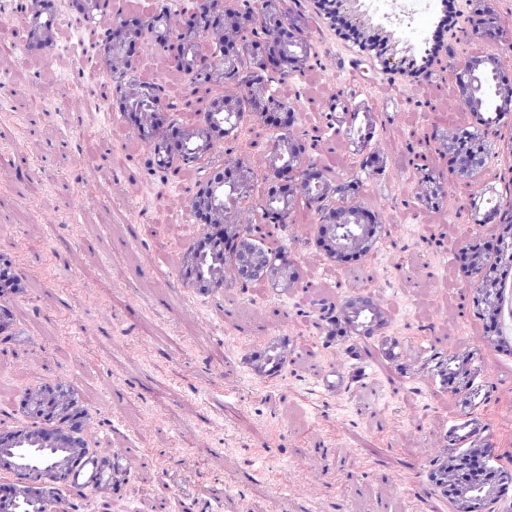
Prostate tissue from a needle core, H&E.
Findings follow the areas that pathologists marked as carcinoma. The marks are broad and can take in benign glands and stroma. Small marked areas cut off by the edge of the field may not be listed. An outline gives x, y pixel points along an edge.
Adenocarcinoma of the prostate, Gleason pattern 3 in about 60% of the tissue.
Pattern 3:
0,245 0,511 74,511 80,504 83,511 111,509 141,487 146,467 132,448 97,427 65,366 40,362 21,347 16,323 33,282 28,267
0,0 4,43 36,66 71,50 117,147 178,200 157,255 176,295 257,299 235,383 372,355 428,408 441,506 511,511 511,392 469,321 511,184 511,0 461,0 449,70 413,84 302,0